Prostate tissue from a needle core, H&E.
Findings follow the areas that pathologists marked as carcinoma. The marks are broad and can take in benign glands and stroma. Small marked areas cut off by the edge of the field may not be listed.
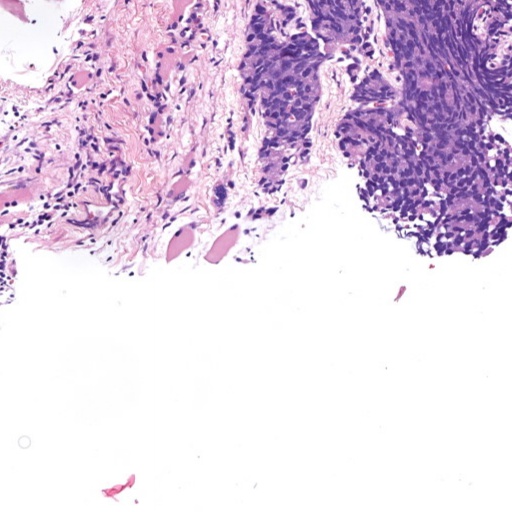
Diagnosis: adenocarcinoma of the prostate
Gleason pattern 5: about 40% of the tissue